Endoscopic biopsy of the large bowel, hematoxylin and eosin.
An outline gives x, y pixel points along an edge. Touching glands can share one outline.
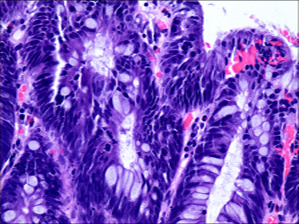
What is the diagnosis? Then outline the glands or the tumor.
High-grade dysplasia (intraepithelial neoplasia).
Epithelium:
(0, 0) (1, 21) (9, 21) (13, 24) (17, 24) (25, 20) (25, 0)
(6, 31) (0, 33) (0, 172) (9, 155) (17, 109) (15, 94) (19, 86) (16, 82) (14, 44) (8, 39)
(39, 134) (25, 141) (25, 151) (0, 191) (0, 223) (69, 223) (58, 207) (58, 165) (44, 152)
(38, 0) (26, 66) (34, 80) (34, 114) (62, 138) (88, 223) (156, 223) (178, 166) (180, 115) (211, 102) (214, 111) (165, 223) (204, 223) (209, 191) (234, 139) (243, 146) (243, 163) (217, 220) (262, 223) (282, 180) (283, 159) (275, 149) (283, 117) (298, 104) (285, 89) (270, 87) (287, 69) (281, 43) (225, 78) (234, 47) (271, 36) (231, 31) (206, 52) (198, 1) (171, 0) (173, 41) (161, 64) (171, 103) (159, 108) (149, 53) (133, 19) (136, 0)
(298, 129) (294, 147) (295, 154) (292, 160) (293, 165) (285, 183) (287, 209) (292, 215) (298, 213)